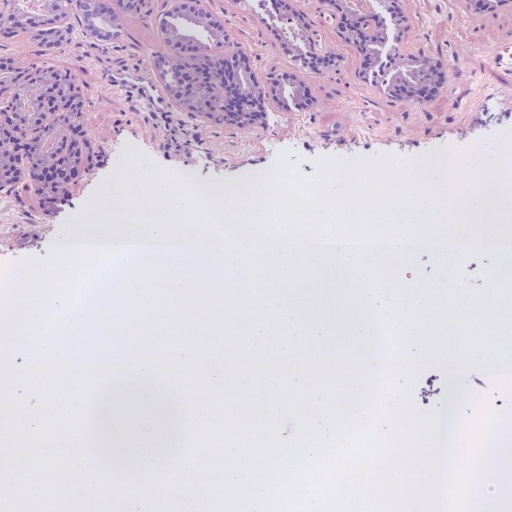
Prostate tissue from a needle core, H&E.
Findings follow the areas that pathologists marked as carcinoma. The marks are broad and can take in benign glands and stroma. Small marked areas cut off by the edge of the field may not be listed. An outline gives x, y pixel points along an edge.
Diagnosis: adenocarcinoma
Gleason pattern 3: nearly all of the tissue
Pattern 3:
0,257 73,211 121,136 262,166 283,143 366,152 480,122 510,98 511,0 0,0